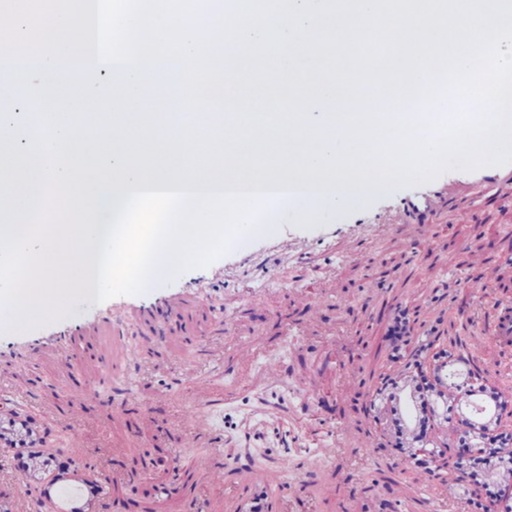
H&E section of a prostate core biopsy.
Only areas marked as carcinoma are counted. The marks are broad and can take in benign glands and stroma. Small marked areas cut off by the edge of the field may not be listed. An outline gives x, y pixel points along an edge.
Diagnosis: adenocarcinoma
Gleason pattern 4: about 20% of the tissue
Cribriform pattern: absent.
Pattern 4:
0,410 0,511 112,509 109,483 83,470 45,416 19,407
410,307 385,331 392,368 363,396 374,436 390,462 434,487 454,509 461,504 466,511 511,511 505,405 469,358 443,348 441,327